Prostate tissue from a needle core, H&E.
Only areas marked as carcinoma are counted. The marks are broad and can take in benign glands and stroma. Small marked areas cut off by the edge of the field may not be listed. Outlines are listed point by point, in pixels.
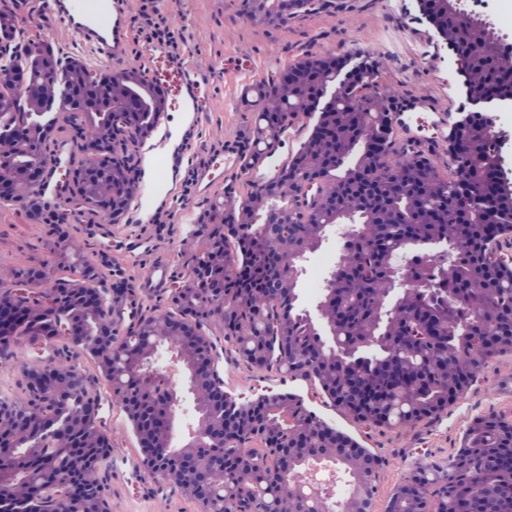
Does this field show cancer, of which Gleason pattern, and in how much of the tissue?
Yes: prostatic adenocarcinoma, Gleason pattern 4.
Pattern 4 in about 85% of the tissue.
Cribriform pattern: absent.
Pattern 4:
0,0 0,202 48,230 40,258 0,260 0,358 33,337 65,354 19,369 0,405 0,511 125,511 91,359 140,454 204,511 372,511 385,441 511,352 498,124 448,129 426,93 372,90 369,57 284,58 186,176 205,101 184,0 108,0 107,29 70,0
246,15 254,29 269,33 287,18 313,12 338,0 249,0
511,418 494,413 475,421 467,431 464,461 446,490 416,471 402,473 392,511 511,511